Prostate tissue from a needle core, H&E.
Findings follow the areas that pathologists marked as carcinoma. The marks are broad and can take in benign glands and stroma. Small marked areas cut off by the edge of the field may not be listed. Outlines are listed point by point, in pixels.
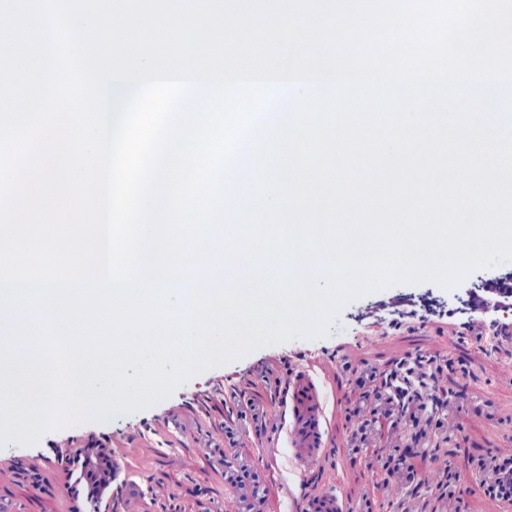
Adenocarcinoma of the prostate, Gleason pattern 4 in about 85% of the tissue.
Pattern 4:
511,323 340,339 144,435 50,435 0,470 0,511 511,511